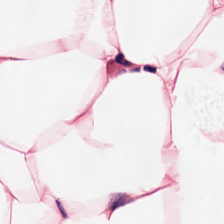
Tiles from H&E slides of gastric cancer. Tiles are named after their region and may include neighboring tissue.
Region of adipose tissue.
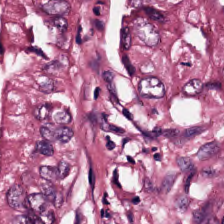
Region of tumor epithelium.
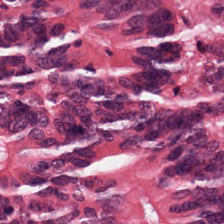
Region of tumor epithelium.
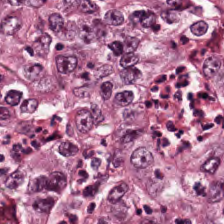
Region of tumor epithelium.